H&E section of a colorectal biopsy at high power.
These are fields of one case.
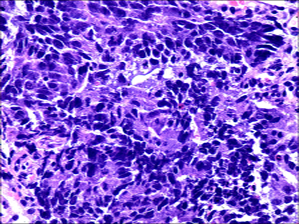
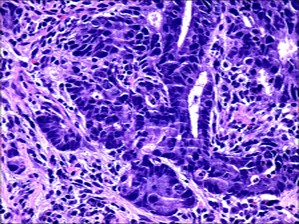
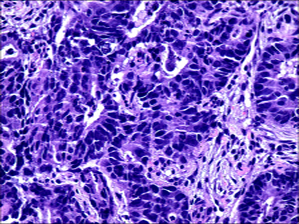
This is adenocarcinoma.